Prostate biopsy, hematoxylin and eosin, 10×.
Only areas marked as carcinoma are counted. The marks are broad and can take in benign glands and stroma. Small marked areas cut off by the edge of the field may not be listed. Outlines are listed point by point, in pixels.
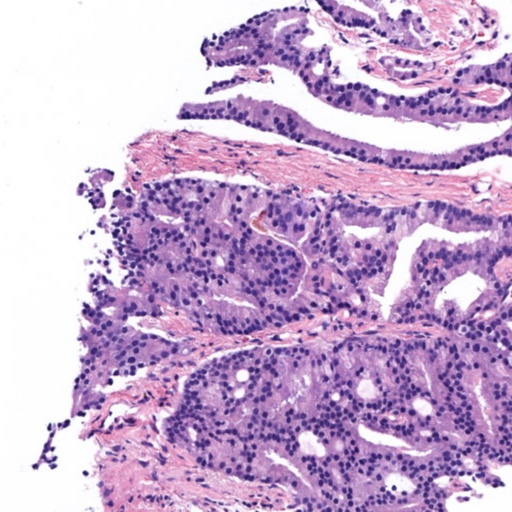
Adenocarcinoma, Gleason pattern 4 in about 55% of the tissue.
Cribriform glands are present.
Pattern 4:
109,200 109,273 222,344 177,384 178,451 317,511 441,511 446,487 511,460 511,302 495,274 509,216 429,197 347,205 202,166